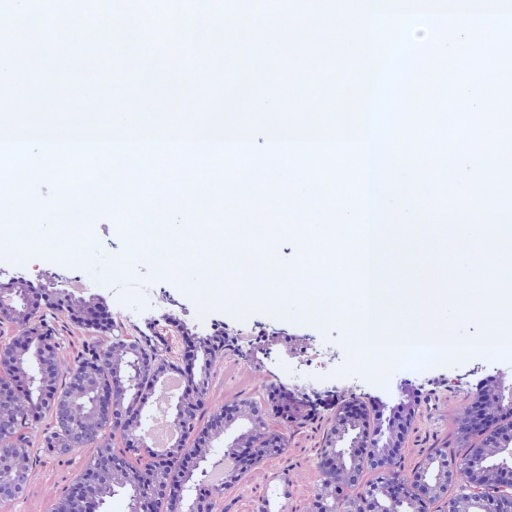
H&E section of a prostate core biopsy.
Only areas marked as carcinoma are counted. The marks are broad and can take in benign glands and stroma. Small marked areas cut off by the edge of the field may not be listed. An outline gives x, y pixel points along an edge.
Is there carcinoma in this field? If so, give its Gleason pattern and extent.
Yes: prostatic adenocarcinoma, Gleason pattern 3.
Pattern 3 in nearly all of the tissue.
Pattern 3:
0,265 0,511 511,511 509,371 403,375 392,397 285,381 275,351 323,371 341,353 310,331 200,329 154,297 132,317 78,273